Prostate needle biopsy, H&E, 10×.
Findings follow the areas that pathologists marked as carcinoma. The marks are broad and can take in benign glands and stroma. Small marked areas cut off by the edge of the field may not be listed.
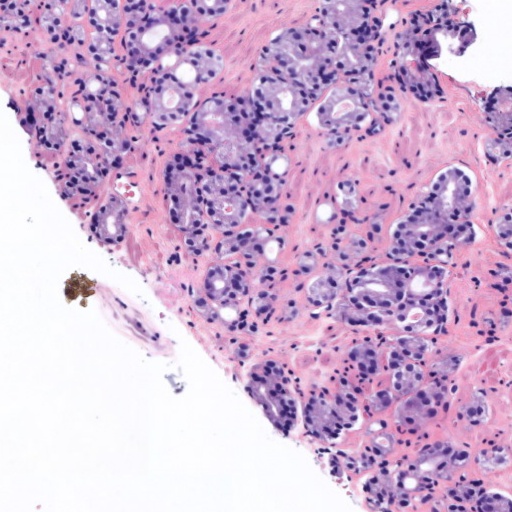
Adenocarcinoma, Gleason pattern 4 in about 85% of the tissue.